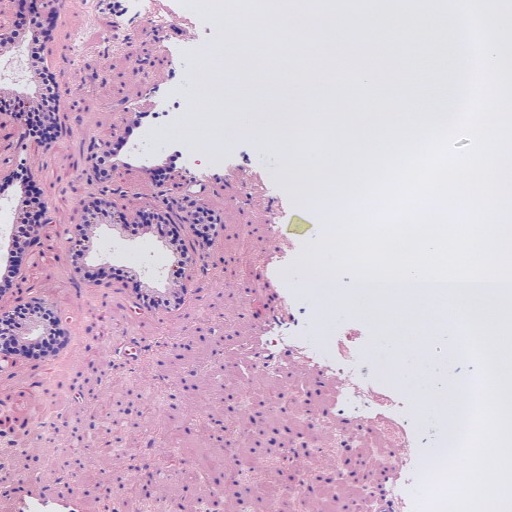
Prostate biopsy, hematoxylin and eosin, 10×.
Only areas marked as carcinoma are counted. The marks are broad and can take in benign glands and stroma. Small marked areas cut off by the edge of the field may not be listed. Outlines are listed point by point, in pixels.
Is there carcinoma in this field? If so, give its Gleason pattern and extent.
No carcinoma. Benign prostate.